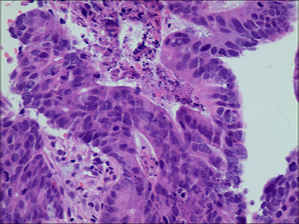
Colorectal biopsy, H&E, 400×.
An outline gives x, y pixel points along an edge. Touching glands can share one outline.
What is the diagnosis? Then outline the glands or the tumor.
Adenocarcinoma.
Tumor:
(33, 119) (0, 124) (0, 223) (46, 223) (61, 217) (63, 190)
(10, 28) (20, 43) (11, 78) (24, 105) (122, 168) (97, 223) (298, 223) (298, 160) (266, 183) (257, 211) (237, 196) (242, 121) (234, 76) (217, 61) (258, 37) (282, 37) (298, 18) (296, 0) (170, 0) (172, 14) (208, 35) (174, 32) (161, 42) (163, 64) (202, 106) (181, 105) (174, 120) (137, 88) (98, 84) (50, 10) (27, 11)